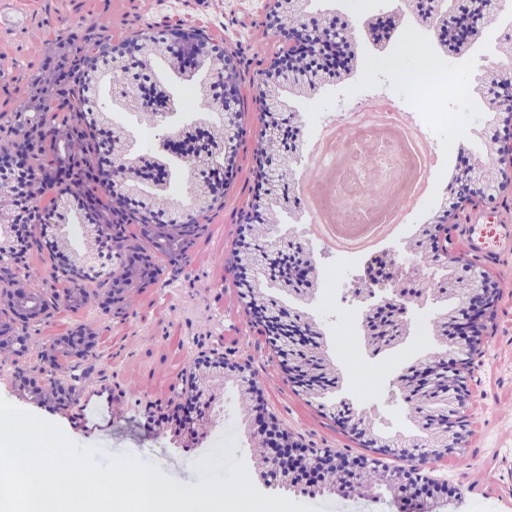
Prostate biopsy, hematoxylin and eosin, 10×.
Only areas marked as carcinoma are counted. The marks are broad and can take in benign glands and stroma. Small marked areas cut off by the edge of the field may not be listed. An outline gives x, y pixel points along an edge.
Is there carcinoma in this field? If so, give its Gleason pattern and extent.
Yes: adenocarcinoma of the prostate, Gleason pattern 4.
Pattern 4 in about 10% of the tissue.
Cribriform pattern: absent.
Pattern 4:
(193, 234) (174, 226) (159, 228) (130, 244) (127, 263) (108, 285) (78, 290) (54, 279) (46, 298) (36, 292) (35, 271) (27, 262) (13, 269) (0, 266) (0, 354) (10, 357) (7, 367) (16, 374) (10, 395) (24, 395) (31, 407) (44, 413) (73, 409) (82, 382) (101, 362) (82, 354) (85, 346) (149, 290) (157, 276) (155, 267) (164, 285) (174, 283) (193, 259)
(0, 0) (0, 143) (16, 138) (25, 142) (33, 164) (43, 162) (46, 157) (59, 169) (74, 169) (85, 160) (85, 146) (80, 144) (72, 122) (53, 120) (50, 112) (66, 82) (68, 61) (40, 56) (17, 67) (10, 54) (21, 53) (33, 44) (25, 28) (31, 11) (18, 0)